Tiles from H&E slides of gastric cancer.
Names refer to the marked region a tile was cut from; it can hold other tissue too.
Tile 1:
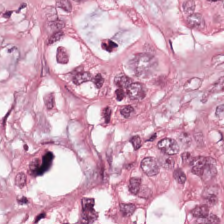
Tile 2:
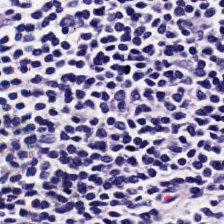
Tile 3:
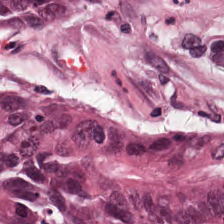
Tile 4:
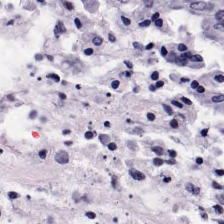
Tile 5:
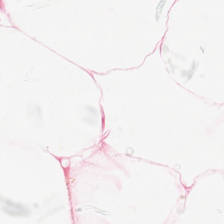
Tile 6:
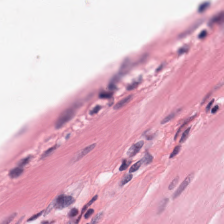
Tile 1: tumor epithelium.
Tile 2: lymphocyte aggregate.
Tile 3: tumor epithelium.
Tile 4: debris.
Tile 5: adipose tissue.
Tile 6: muscle.